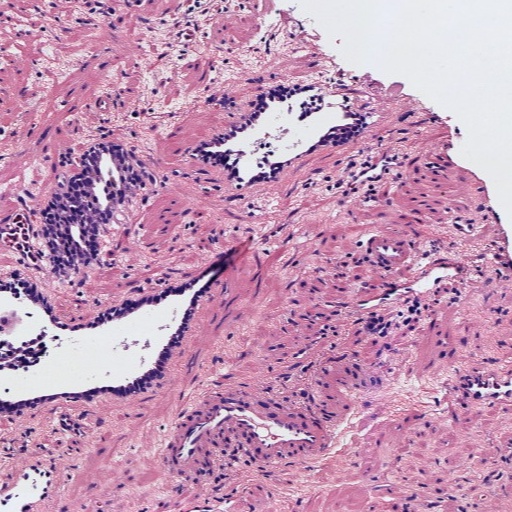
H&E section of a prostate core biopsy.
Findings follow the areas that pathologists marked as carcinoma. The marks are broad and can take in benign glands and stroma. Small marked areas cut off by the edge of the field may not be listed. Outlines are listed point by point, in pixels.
No carcinoma. Benign prostate.